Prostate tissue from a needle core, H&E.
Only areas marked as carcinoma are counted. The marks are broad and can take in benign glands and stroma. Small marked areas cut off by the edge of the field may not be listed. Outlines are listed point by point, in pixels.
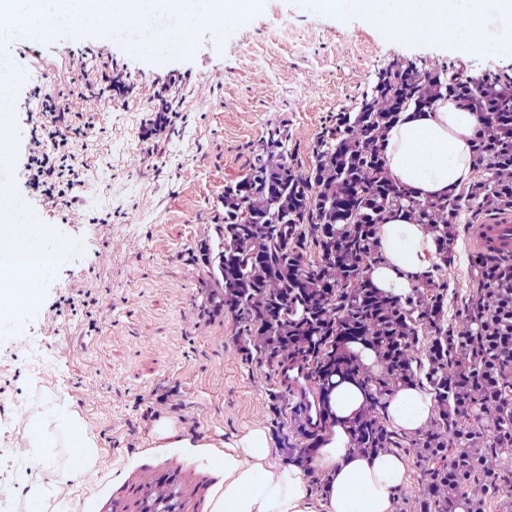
Diagnosis: prostatic adenocarcinoma
Gleason pattern 5: about 30% of the tissue
Pattern 5:
(404, 66) (380, 79) (309, 166) (290, 172) (264, 162) (237, 175) (214, 199) (203, 254) (223, 301) (229, 337) (248, 365) (257, 368) (285, 352) (322, 372) (343, 363) (350, 341) (373, 329) (376, 228) (401, 200) (384, 166) (383, 140) (411, 92)
(511, 262) (482, 254) (473, 263) (435, 417) (418, 448) (418, 511) (456, 503) (511, 511)
(511, 66) (478, 70) (468, 82) (469, 98) (491, 126) (486, 165) (465, 200) (465, 212) (485, 217) (511, 214)